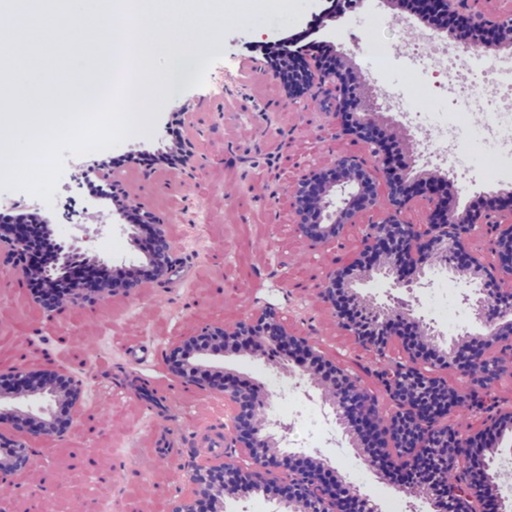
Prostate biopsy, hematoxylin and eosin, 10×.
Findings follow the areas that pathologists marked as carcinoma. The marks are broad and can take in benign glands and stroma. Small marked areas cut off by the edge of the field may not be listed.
No carcinoma. Benign prostate.